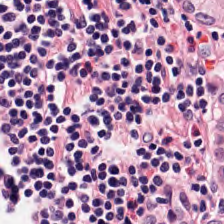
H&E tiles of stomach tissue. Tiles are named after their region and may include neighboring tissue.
Tissue type: lymphocyte aggregate.